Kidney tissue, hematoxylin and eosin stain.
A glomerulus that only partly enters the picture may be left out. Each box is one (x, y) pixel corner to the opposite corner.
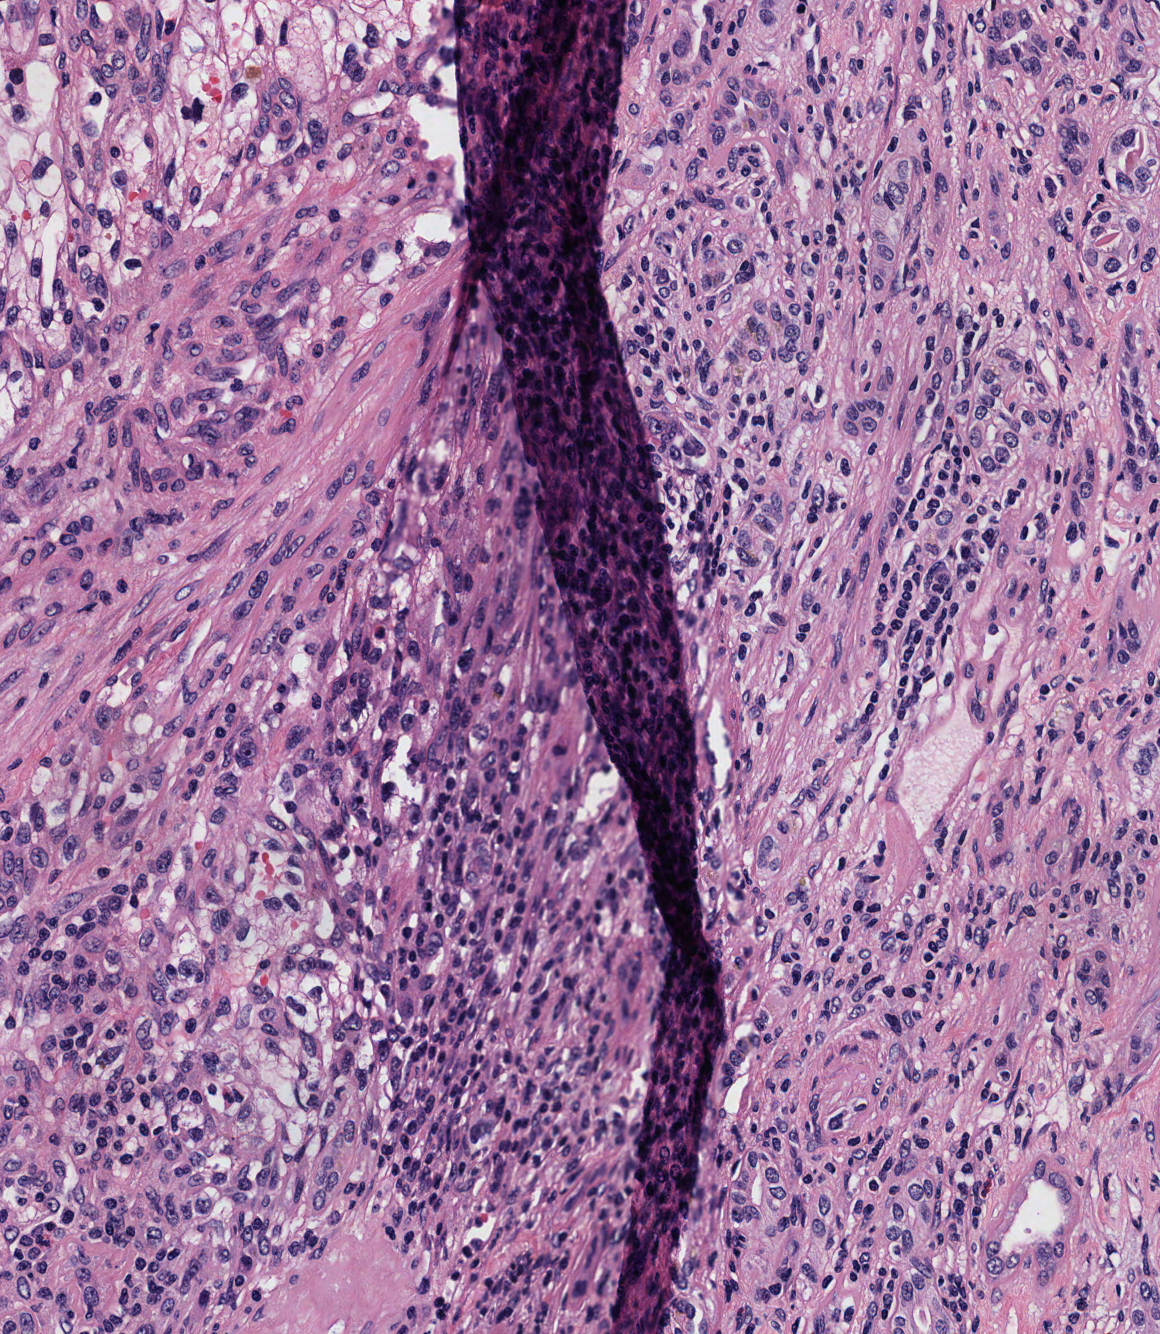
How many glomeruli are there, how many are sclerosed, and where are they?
No glomeruli in this field.